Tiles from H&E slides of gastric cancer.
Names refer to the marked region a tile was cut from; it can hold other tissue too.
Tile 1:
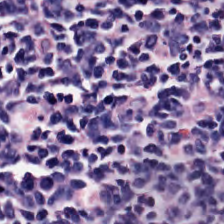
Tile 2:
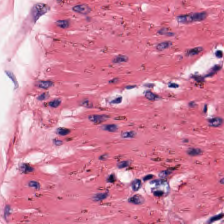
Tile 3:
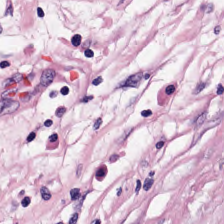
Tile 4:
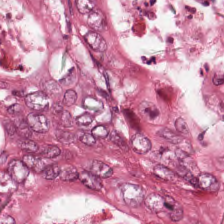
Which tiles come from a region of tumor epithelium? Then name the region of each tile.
Tile 4.
Tile 1: lymphocyte aggregate.
Tile 2: smooth muscle.
Tile 3: stroma.
Tile 4: tumor epithelium.